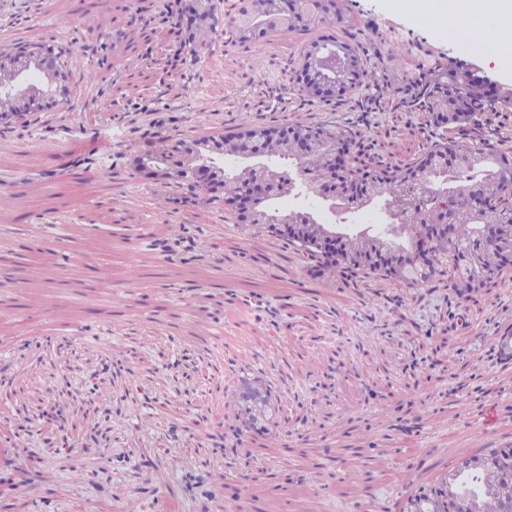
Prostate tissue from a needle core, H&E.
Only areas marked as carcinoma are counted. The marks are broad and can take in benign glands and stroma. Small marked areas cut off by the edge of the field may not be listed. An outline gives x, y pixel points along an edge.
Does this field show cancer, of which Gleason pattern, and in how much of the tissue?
Yes: adenocarcinoma of the prostate, Gleason patterns 4 and 3.
Pattern 4 in about 25% and pattern 3 in under 5% of the tissue.
Pattern 4:
127,170 294,258 440,293 494,286 482,359 511,378 511,109 489,87 324,32 297,53 298,111 162,141
511,442 494,435 456,442 383,511 511,511
Pattern 3:
5,38 0,42 0,125 61,118 78,97 74,66 67,55 36,37